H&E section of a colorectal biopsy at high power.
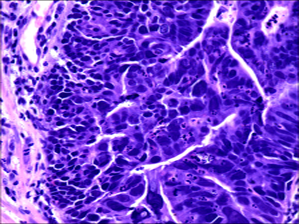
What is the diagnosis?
Colorectal adenocarcinoma.